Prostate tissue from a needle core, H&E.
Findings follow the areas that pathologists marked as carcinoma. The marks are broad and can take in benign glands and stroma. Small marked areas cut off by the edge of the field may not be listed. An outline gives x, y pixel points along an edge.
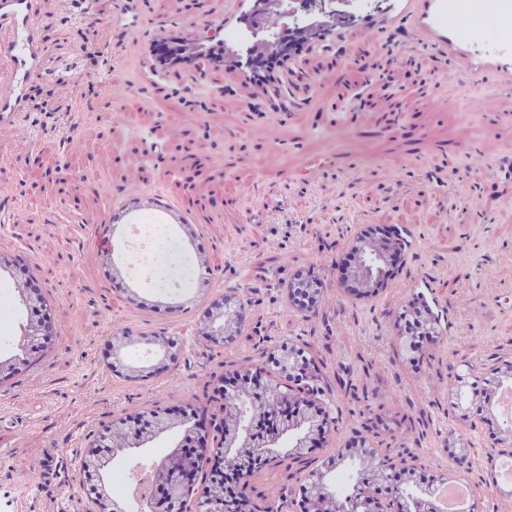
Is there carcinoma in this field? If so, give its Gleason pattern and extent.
Yes: adenocarcinoma, Gleason patterns 4 and 3.
Pattern 4 in about 20% and pattern 3 in about 10% of the tissue.
Pattern 4:
(0, 244) (0, 275) (7, 276) (16, 300) (23, 308) (23, 319) (15, 325) (14, 351) (8, 355) (0, 355) (1, 386) (21, 377) (41, 358) (53, 339) (55, 322) (41, 283) (21, 257)
(469, 479) (407, 457) (385, 460) (379, 443) (358, 431) (265, 509) (248, 498) (243, 478) (277, 460) (304, 460) (337, 431) (325, 373) (292, 340) (258, 355) (254, 366) (227, 372) (202, 405) (128, 408) (90, 435) (78, 466) (96, 511) (476, 511)
(453, 361) (445, 373) (447, 409) (454, 425) (442, 430) (440, 451) (452, 466) (469, 466) (475, 456) (465, 426) (473, 421) (483, 426) (488, 434) (489, 487) (497, 499) (507, 502) (511, 499) (511, 366) (491, 370) (479, 380) (469, 363)
Pattern 3:
(144, 195) (117, 206) (104, 220) (96, 259) (115, 299) (136, 311) (172, 320) (160, 331) (116, 329) (104, 339) (102, 360) (112, 375) (124, 381) (151, 384) (181, 367) (181, 339) (170, 333) (176, 321) (192, 316) (200, 340) (208, 347) (232, 347) (245, 336) (246, 305) (253, 300) (241, 302) (236, 294) (225, 293) (197, 318) (192, 312) (203, 303) (213, 283) (206, 244) (183, 211)
(409, 232) (389, 226) (371, 226) (359, 231) (338, 263) (334, 282) (323, 287) (309, 269) (302, 267) (291, 277) (287, 295) (280, 299) (288, 299) (296, 312) (313, 319) (321, 307) (324, 291) (333, 285) (341, 294) (355, 298) (375, 295) (398, 274) (411, 248)